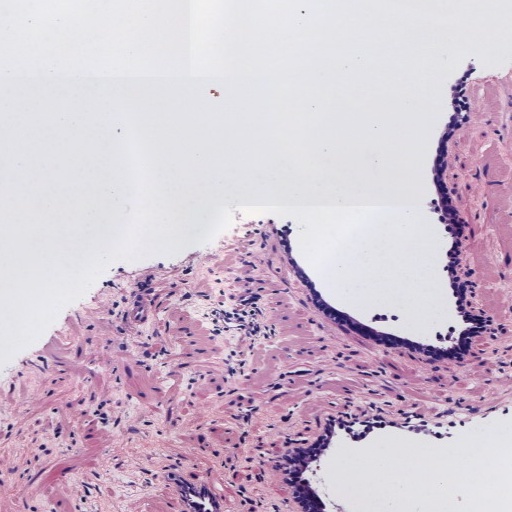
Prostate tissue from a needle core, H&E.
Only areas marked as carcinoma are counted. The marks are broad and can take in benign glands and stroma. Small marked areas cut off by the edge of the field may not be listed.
No carcinoma. Benign prostate.